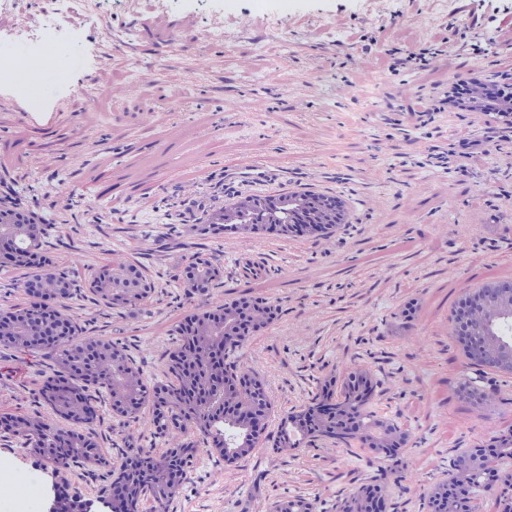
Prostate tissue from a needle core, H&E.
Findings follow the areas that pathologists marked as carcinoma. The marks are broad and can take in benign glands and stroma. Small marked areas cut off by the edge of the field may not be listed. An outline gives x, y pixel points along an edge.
Prostatic adenocarcinoma, Gleason pattern 3 in about 25% and pattern 4 in about 15% of the tissue.
Pattern 3:
(212, 204) (199, 233) (222, 288) (197, 300) (168, 333) (162, 359) (171, 371) (160, 388) (158, 434) (192, 435) (204, 459) (225, 473) (275, 454) (289, 482) (276, 497) (279, 511) (494, 511) (511, 493) (511, 415) (481, 441) (464, 441) (440, 422) (398, 418) (383, 408) (398, 368) (431, 331) (422, 293) (385, 298) (325, 364) (278, 371) (267, 362) (268, 331) (304, 287) (302, 276) (278, 264) (346, 229) (350, 193) (341, 184) (308, 180)
(457, 68) (448, 78) (448, 92) (468, 114) (477, 118) (479, 124) (487, 125) (503, 138) (499, 170) (511, 183) (511, 91) (486, 72)
Pattern 4:
(0, 200) (0, 440) (45, 471) (100, 474) (98, 511) (184, 511) (203, 458) (192, 436) (138, 451) (154, 408) (143, 364) (119, 335) (171, 312) (146, 269) (119, 257) (84, 270) (49, 256) (55, 219) (30, 201)